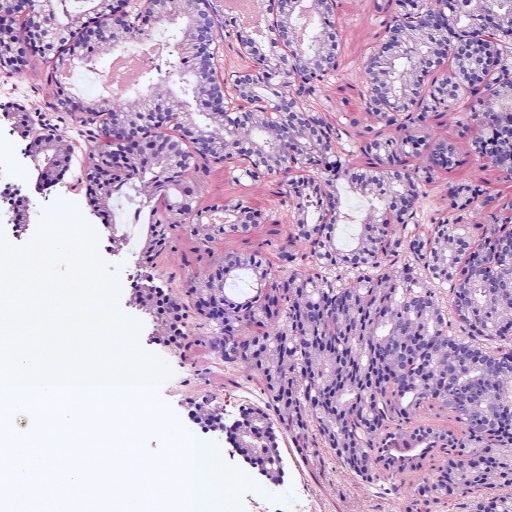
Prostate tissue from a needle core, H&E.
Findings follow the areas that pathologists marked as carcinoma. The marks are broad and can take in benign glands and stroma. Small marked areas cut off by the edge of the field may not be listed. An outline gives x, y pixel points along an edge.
Adenocarcinoma, Gleason pattern 4 in about 50% of the tissue.
Pattern 4:
391,0 378,88 416,101 416,150 340,236 211,285 205,386 238,460 296,474 306,511 511,511 511,0